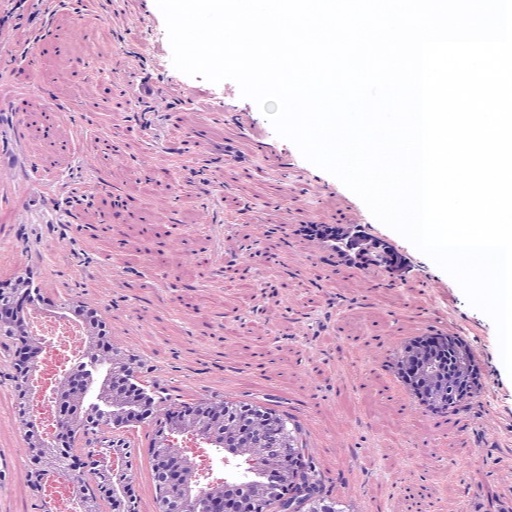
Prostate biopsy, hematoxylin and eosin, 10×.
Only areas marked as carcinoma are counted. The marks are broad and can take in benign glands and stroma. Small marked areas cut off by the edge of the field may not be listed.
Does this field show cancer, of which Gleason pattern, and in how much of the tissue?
Yes: adenocarcinoma of the prostate, Gleason patterns 4 and 3.
Pattern 4 in about 25% and pattern 3 in under 5% of the tissue.